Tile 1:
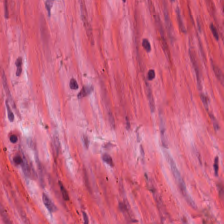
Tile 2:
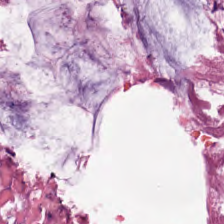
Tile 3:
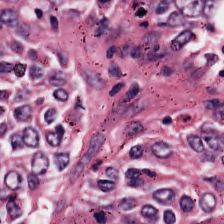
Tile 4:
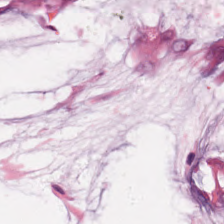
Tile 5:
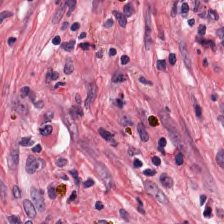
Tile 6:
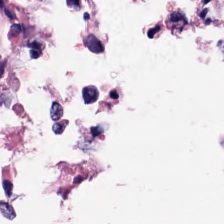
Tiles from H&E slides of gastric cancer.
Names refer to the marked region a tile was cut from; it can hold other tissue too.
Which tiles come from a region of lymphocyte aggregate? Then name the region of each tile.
None of them.
Tile 1: smooth muscle.
Tile 2: mucin.
Tile 3: tumor epithelium.
Tile 4: mucin.
Tile 5: stroma.
Tile 6: debris.